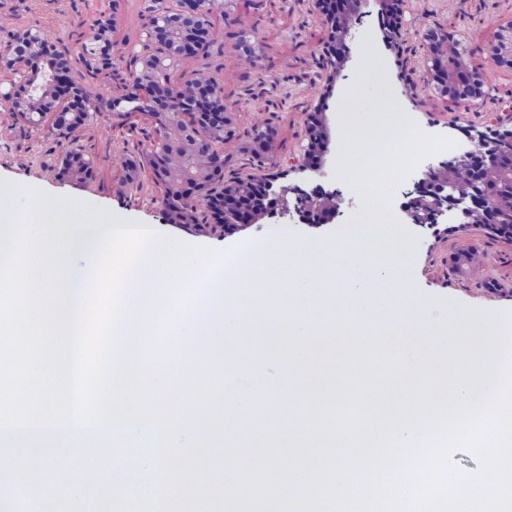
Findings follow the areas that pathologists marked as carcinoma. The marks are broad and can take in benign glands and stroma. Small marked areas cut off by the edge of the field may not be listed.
H&E section of a prostate core biopsy.
Adenocarcinoma of the prostate, Gleason pattern 4 in about 45% of the tissue.
No cribriform glands.